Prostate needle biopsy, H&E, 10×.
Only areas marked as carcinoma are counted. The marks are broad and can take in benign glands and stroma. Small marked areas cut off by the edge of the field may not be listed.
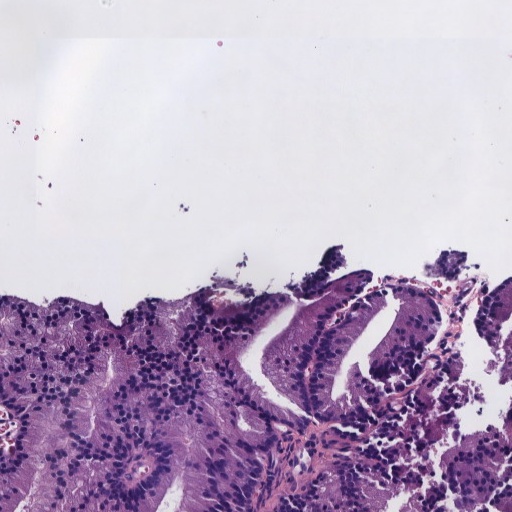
Diagnosis: prostatic adenocarcinoma
Gleason pattern 4: about 80% of the tissue
Cribriform glands are present.